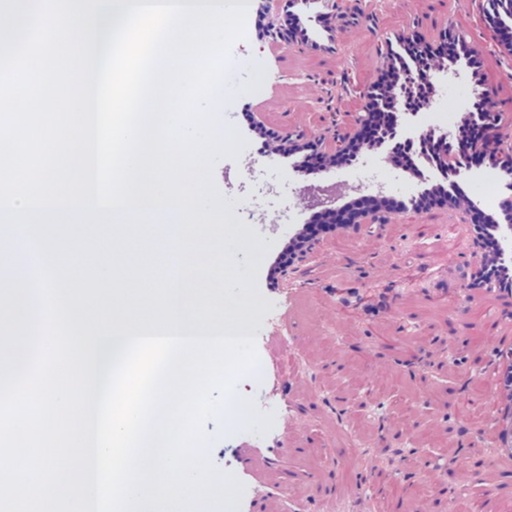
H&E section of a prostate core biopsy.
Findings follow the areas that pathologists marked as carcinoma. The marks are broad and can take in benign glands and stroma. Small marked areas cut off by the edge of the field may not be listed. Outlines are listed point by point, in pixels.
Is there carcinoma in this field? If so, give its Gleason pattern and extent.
Benign prostatic tissue; no carcinoma.